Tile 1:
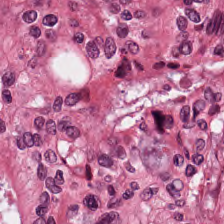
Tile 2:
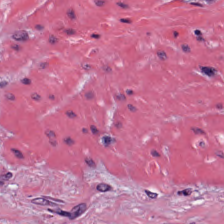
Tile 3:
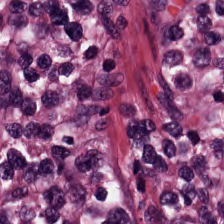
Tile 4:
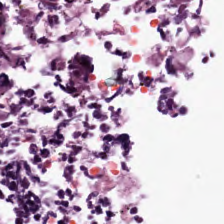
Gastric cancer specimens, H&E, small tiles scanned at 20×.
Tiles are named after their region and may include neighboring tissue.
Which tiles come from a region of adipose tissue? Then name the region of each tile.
None of them.
Tile 1: tumor epithelium.
Tile 2: muscle.
Tile 3: tumor epithelium.
Tile 4: debris.